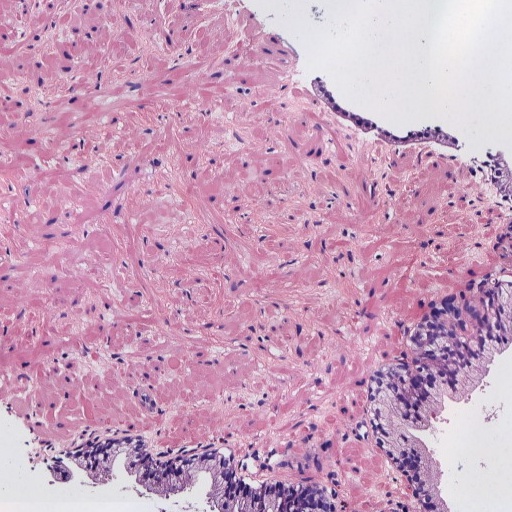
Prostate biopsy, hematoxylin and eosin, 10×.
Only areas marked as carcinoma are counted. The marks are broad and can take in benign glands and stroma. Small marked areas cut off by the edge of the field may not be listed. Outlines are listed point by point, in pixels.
No carcinoma. Benign prostate.